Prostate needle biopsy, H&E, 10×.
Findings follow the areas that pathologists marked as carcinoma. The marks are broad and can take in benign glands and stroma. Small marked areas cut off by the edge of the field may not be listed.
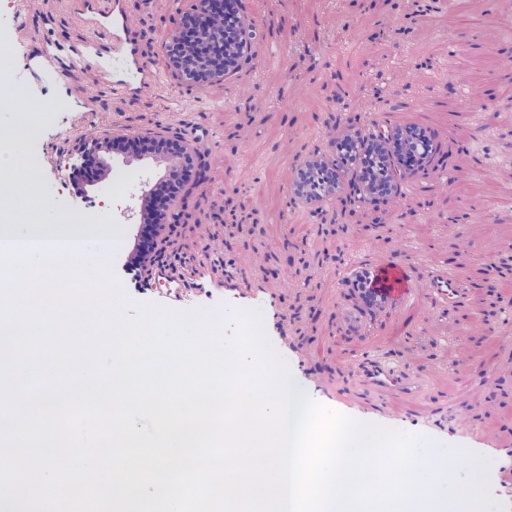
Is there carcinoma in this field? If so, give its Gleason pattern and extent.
Benign prostatic tissue; no carcinoma.